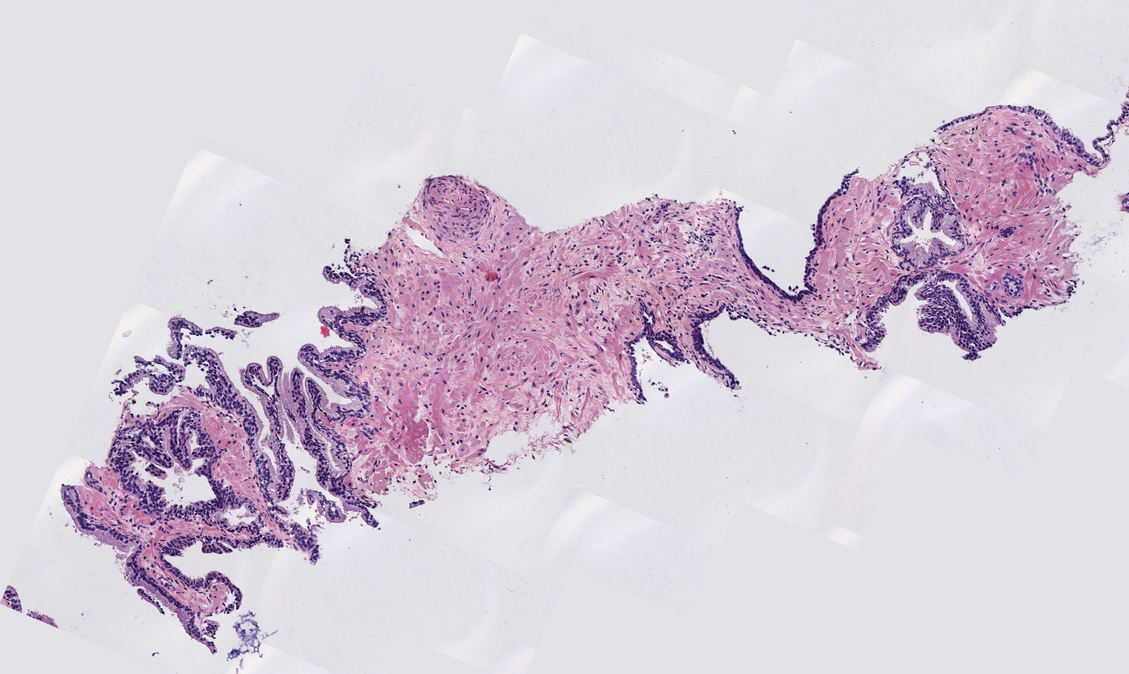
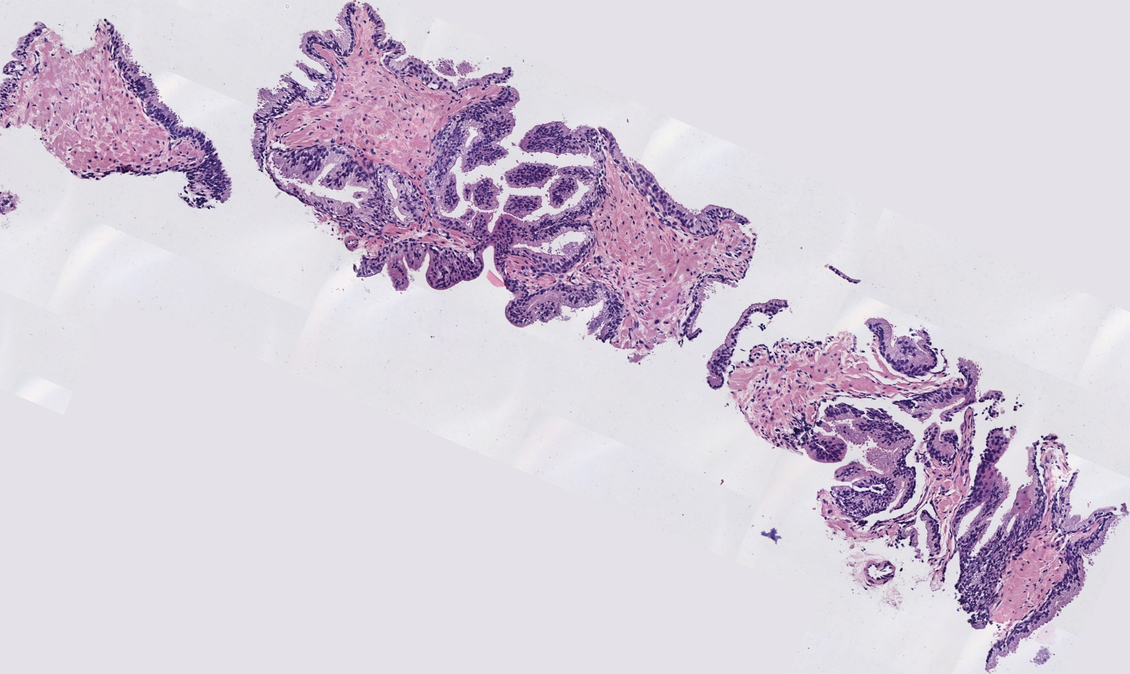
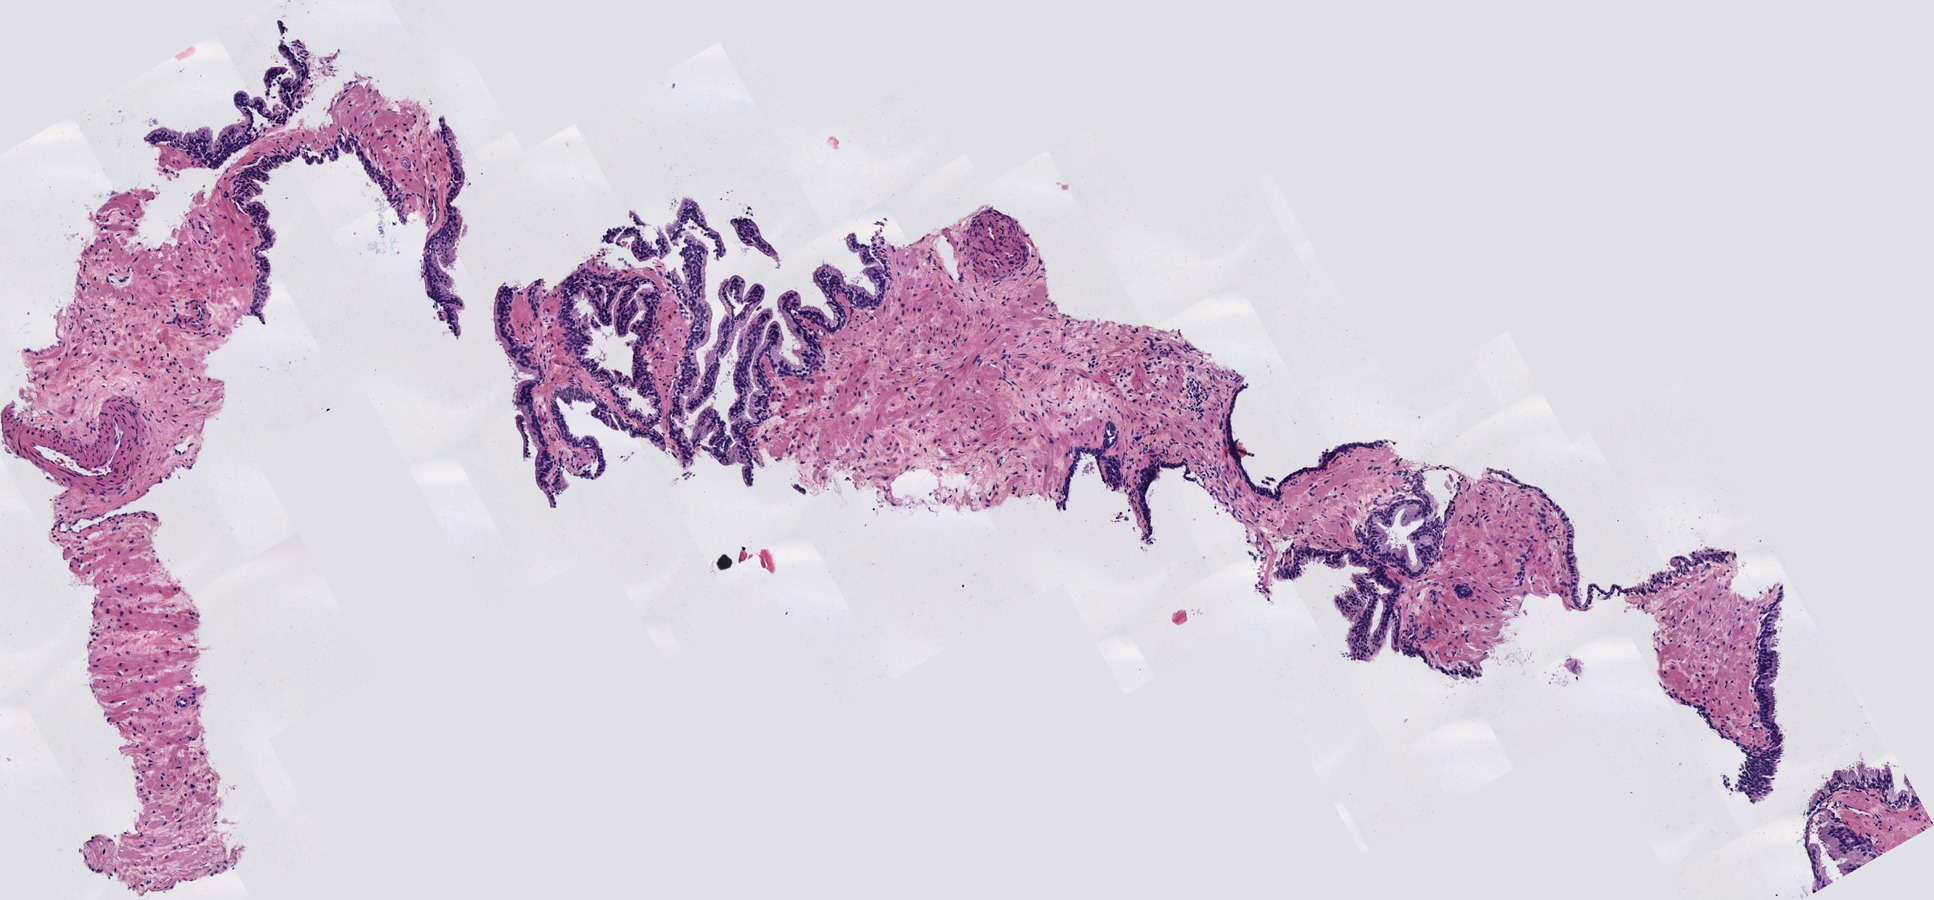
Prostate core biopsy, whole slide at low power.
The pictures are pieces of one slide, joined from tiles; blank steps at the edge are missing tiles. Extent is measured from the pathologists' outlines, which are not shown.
Diagnosis: benign prostatic tissue, negative for malignancy.